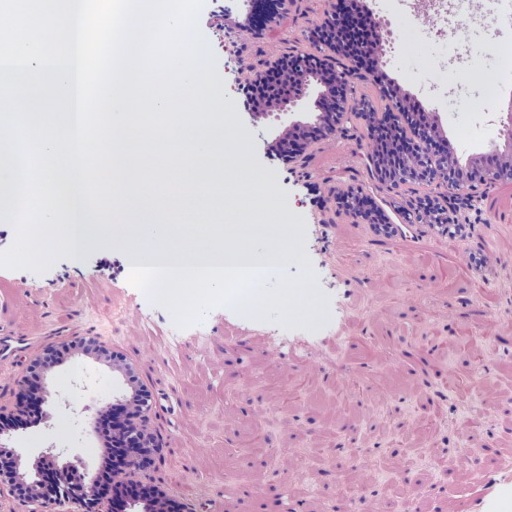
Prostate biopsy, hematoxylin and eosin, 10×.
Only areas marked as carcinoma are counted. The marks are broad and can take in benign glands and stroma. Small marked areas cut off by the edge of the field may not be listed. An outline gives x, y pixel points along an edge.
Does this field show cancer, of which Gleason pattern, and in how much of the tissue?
Benign prostatic tissue; no carcinoma.